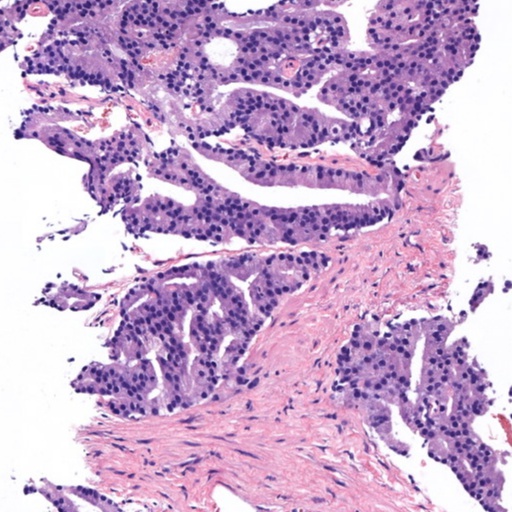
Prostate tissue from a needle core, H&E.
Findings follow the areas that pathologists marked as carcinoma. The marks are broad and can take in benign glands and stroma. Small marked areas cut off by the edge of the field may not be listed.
Adenocarcinoma of the prostate, Gleason pattern 4 in about 50% of the tissue.